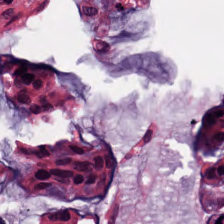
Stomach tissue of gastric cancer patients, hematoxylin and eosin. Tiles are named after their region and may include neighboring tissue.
Tumor epithelium.
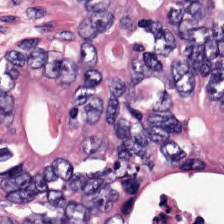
Tumor epithelium.